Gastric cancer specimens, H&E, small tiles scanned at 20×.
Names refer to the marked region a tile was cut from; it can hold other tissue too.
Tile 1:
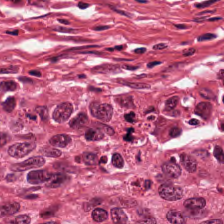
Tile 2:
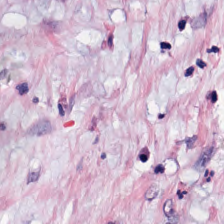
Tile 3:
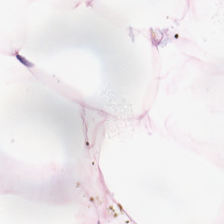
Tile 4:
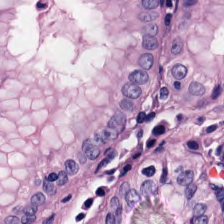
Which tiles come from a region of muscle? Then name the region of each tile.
None of them.
Tile 1: tumor epithelium.
Tile 2: stroma.
Tile 3: adipose tissue.
Tile 4: normal mucosa.